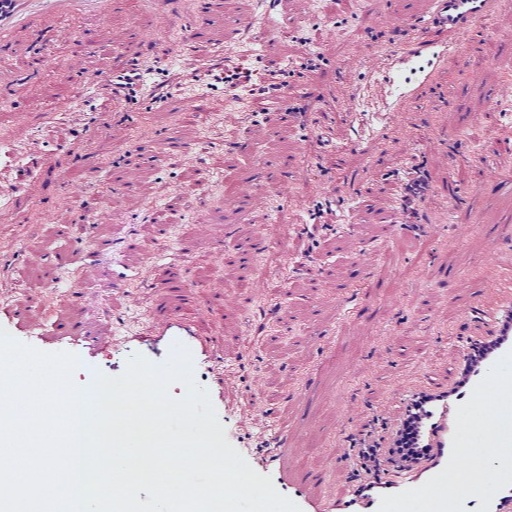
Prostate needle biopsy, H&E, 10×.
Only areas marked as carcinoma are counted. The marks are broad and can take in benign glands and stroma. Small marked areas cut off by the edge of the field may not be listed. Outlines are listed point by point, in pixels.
Benign prostatic tissue; no carcinoma.